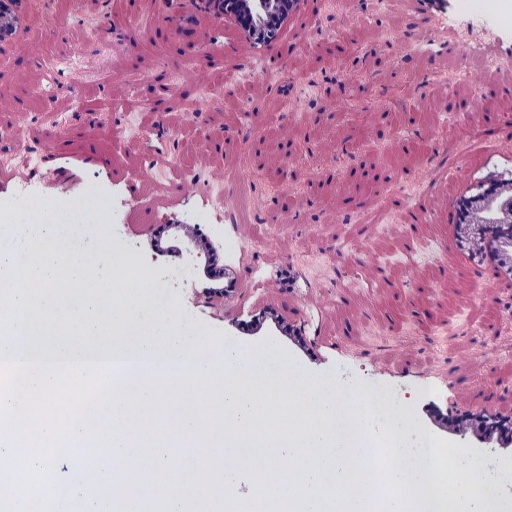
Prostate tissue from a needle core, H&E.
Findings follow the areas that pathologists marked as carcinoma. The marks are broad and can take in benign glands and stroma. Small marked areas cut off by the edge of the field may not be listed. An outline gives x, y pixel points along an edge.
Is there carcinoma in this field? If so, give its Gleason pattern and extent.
Benign prostatic tissue; no carcinoma.